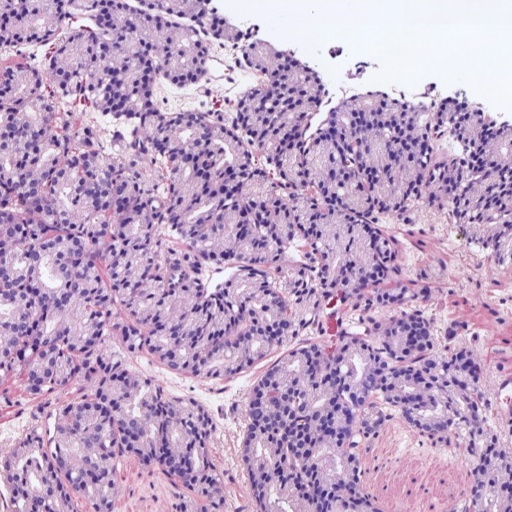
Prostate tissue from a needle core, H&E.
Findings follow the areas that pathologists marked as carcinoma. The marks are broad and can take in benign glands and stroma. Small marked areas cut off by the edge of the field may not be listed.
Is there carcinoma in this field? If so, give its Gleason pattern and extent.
Yes: prostatic adenocarcinoma, Gleason pattern 4.
Pattern 4 in nearly all of the tissue.
No cribriform glands.